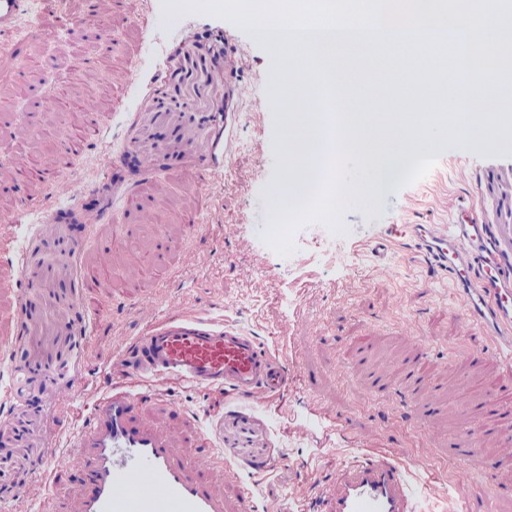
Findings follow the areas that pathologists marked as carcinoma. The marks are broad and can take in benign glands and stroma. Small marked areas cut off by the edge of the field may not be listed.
Prostate tissue from a needle core, H&E.
No carcinoma. Benign prostate.